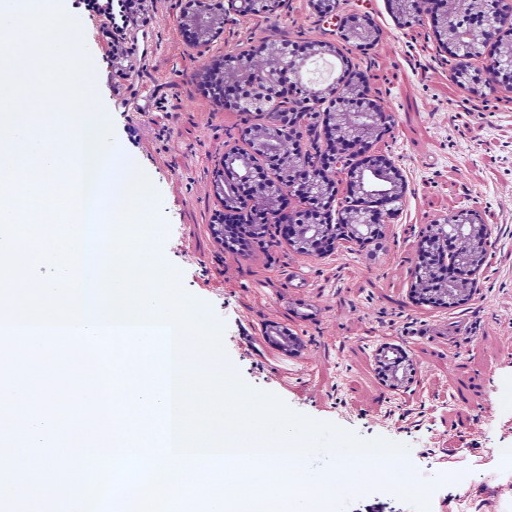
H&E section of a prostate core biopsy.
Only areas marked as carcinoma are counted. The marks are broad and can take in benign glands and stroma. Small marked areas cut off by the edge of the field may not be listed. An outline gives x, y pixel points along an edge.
Prostatic adenocarcinoma, Gleason pattern 4 in under 5% of the tissue.
Pattern 4:
435,0 429,23 439,48 451,58 484,69 502,90 511,94 511,6 508,2